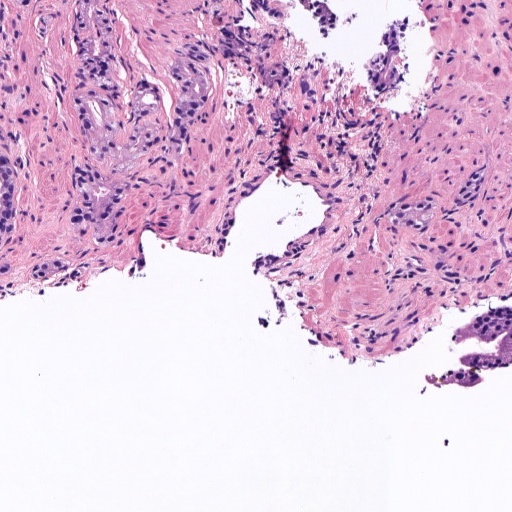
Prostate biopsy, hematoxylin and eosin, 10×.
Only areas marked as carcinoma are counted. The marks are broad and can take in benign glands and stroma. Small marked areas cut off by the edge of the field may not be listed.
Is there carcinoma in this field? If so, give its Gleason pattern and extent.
Yes: adenocarcinoma of the prostate, Gleason pattern 4.
Pattern 4 in about 15% of the tissue.
No cribriform glands.